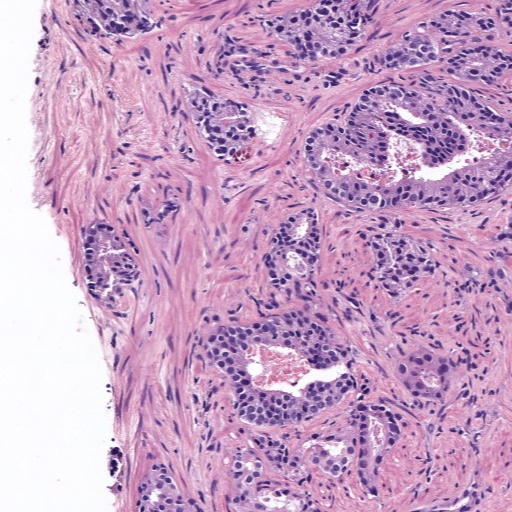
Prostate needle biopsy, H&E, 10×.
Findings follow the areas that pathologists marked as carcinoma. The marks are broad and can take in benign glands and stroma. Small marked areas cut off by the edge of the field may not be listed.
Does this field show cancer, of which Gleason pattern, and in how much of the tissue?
Yes: adenocarcinoma of the prostate, Gleason pattern 4.
Pattern 4 in about 15% of the tissue.